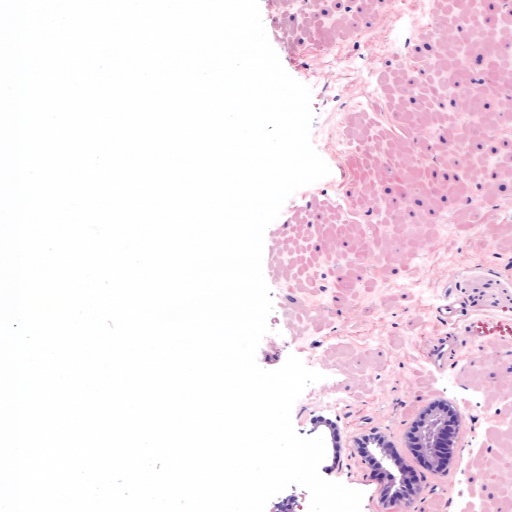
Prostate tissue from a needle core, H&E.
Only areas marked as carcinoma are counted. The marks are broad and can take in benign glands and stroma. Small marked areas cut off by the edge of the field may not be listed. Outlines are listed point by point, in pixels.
Diagnosis: adenocarcinoma
Gleason pattern 3: about 5% of the tissue
Pattern 3:
450,400 430,400 413,425 398,437 379,430 357,432 350,437 347,447 352,459 386,490 379,499 381,509 415,507 423,497 427,480 454,470 464,422